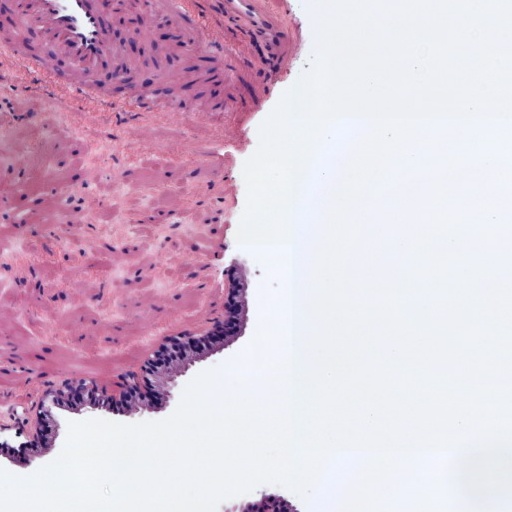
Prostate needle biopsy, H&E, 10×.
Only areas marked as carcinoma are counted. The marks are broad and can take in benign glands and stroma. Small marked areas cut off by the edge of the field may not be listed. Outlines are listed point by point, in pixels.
No carcinoma. Benign prostate.